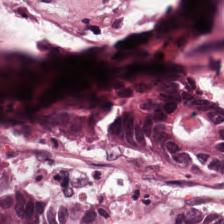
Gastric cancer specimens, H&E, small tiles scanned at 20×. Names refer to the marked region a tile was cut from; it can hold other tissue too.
Tissue type: tumor epithelium.
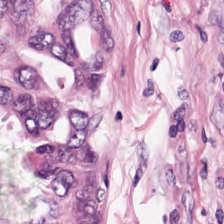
Tissue type: tumor epithelium.
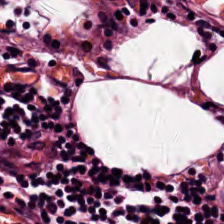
Tissue type: lymphocyte aggregate.
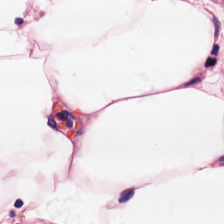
Tissue type: adipose tissue.
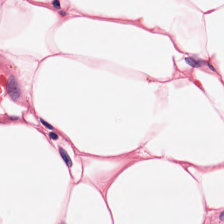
Tissue type: adipose tissue.
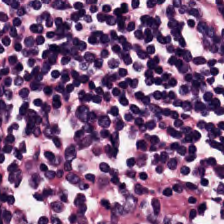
Tissue type: lymphocyte aggregate.